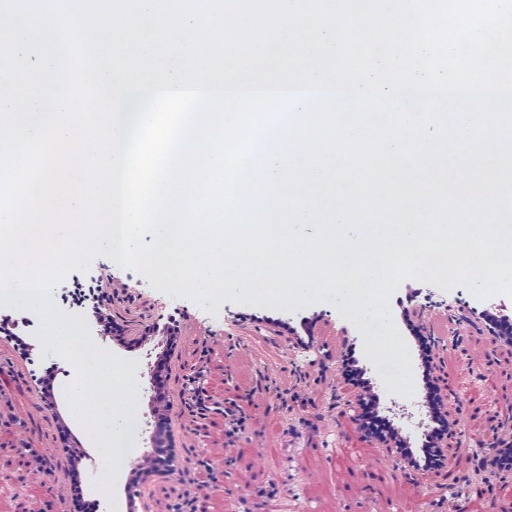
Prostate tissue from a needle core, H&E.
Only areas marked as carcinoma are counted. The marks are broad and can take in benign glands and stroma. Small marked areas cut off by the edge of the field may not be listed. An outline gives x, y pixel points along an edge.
No carcinoma. Benign prostate.